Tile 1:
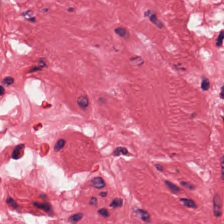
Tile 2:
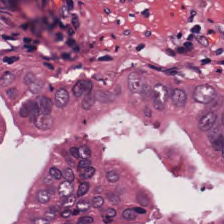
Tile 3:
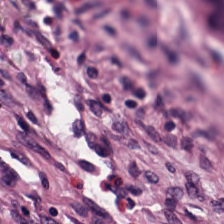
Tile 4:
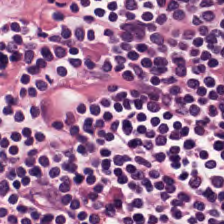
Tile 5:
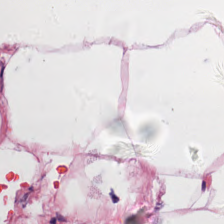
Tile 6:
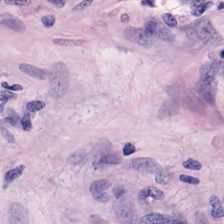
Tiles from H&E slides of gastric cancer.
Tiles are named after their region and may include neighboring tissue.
Tile 1: smooth muscle.
Tile 2: tumor epithelium.
Tile 3: stroma.
Tile 4: lymphocyte aggregate.
Tile 5: adipose tissue.
Tile 6: stroma.